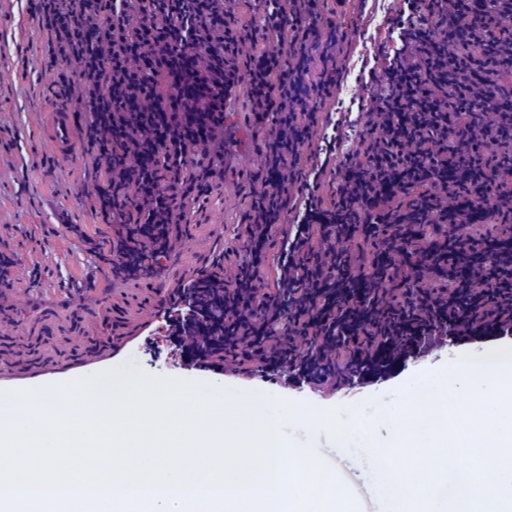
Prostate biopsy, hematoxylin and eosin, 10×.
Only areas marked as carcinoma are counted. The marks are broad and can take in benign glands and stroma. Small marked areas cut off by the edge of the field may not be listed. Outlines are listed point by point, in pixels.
Diagnosis: prostatic adenocarcinoma
Gleason pattern 5: about 70% of the tissue
Pattern 5:
3,0 0,0 0,323 14,312 23,298 31,261 25,230 28,211 18,195 14,176 17,131 15,101 7,70
39,0 82,206 149,279 191,255 195,191 252,155 265,109 288,163 317,133 332,65 320,0
511,0 403,0 280,271 256,295 197,305 198,357 363,392 457,349 511,342